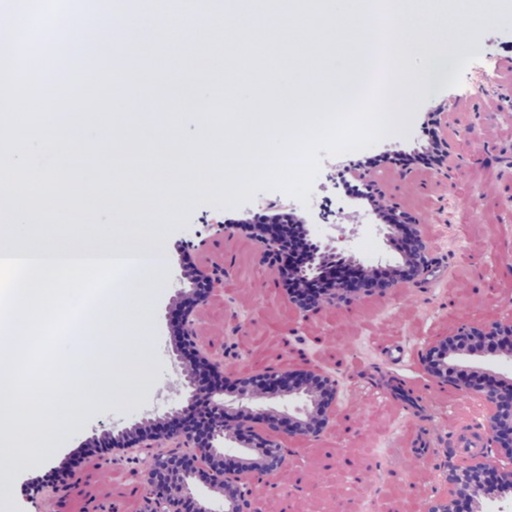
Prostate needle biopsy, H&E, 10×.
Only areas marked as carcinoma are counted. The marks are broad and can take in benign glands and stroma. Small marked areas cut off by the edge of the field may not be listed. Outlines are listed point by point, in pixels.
No carcinoma. Benign prostate.